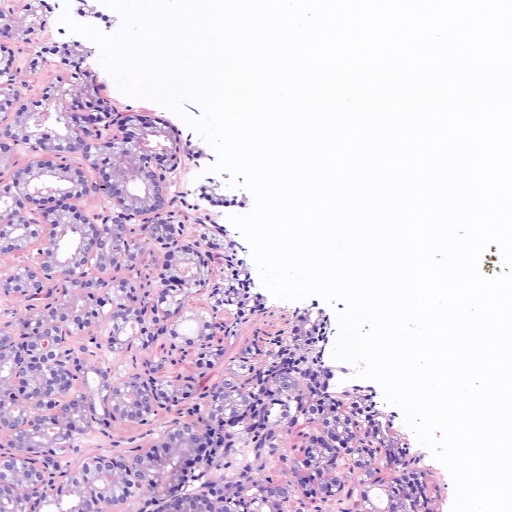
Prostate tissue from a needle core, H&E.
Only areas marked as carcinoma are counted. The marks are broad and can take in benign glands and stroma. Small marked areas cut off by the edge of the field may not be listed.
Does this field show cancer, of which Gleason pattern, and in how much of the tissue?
Yes: prostatic adenocarcinoma, Gleason pattern 3.
Pattern 3 in about 65% of the tissue.